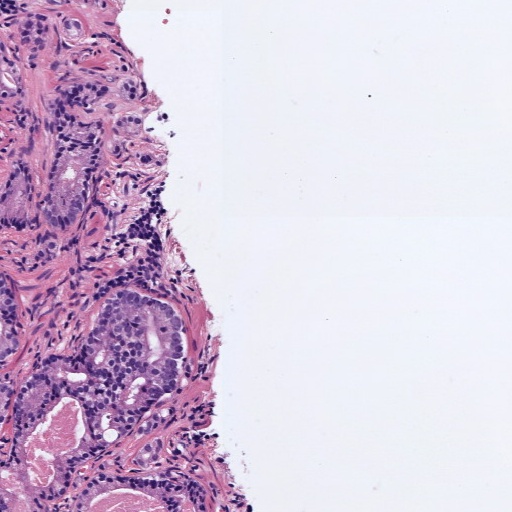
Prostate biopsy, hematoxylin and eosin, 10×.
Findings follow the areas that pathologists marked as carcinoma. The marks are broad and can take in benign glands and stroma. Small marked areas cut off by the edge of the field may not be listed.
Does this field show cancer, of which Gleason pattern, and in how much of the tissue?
Yes: prostatic adenocarcinoma, Gleason pattern 4.
Pattern 4 in about 35% of the tissue.
No cribriform glands.